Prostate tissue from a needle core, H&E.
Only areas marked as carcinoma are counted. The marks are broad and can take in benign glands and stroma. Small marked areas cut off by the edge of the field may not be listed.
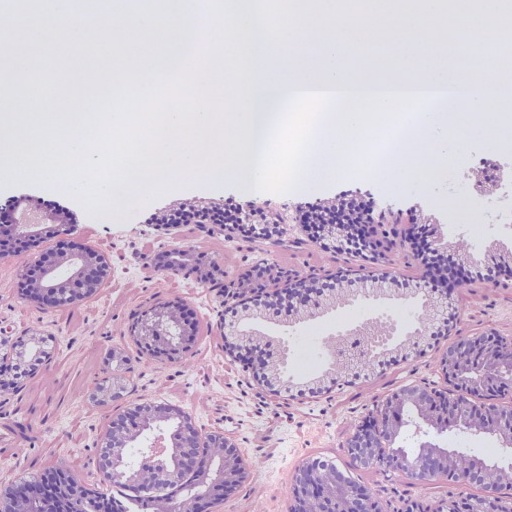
Diagnosis: adenocarcinoma
Gleason pattern 3: about 85% of the tissue